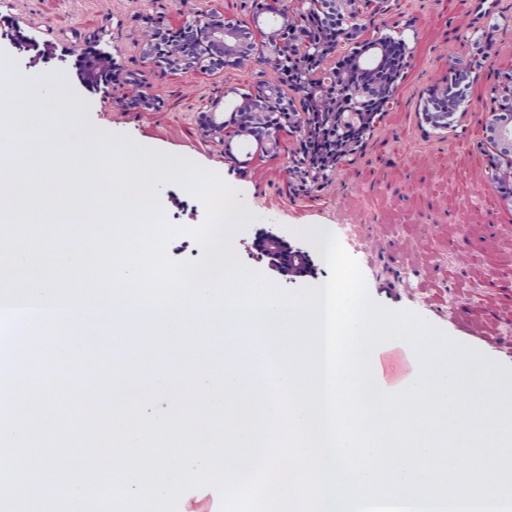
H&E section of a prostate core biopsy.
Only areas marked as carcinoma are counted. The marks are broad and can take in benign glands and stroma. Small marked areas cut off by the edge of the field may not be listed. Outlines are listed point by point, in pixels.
Adenocarcinoma of the prostate, Gleason pattern 4 in about 50% of the tissue.
No cribriform glands.
Pattern 4:
141,14 141,66 163,85 204,88 196,126 228,177 246,182 267,172 287,146 281,192 301,209 337,198 419,64 416,42 358,38 396,0 254,0 242,13
458,25 447,55 412,99 405,135 416,146 443,146 473,119 472,153 481,199 497,228 511,237 511,56 496,56 505,27 466,33 465,25